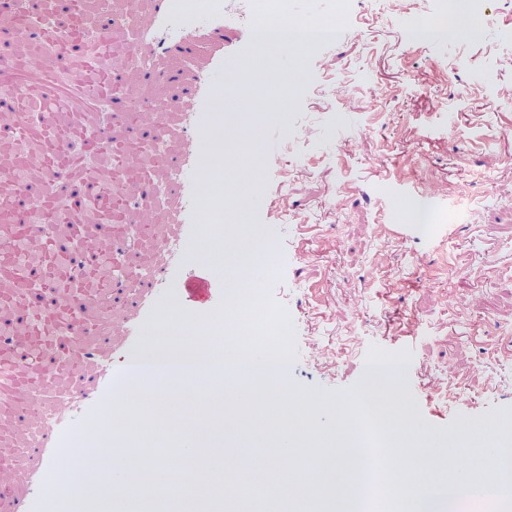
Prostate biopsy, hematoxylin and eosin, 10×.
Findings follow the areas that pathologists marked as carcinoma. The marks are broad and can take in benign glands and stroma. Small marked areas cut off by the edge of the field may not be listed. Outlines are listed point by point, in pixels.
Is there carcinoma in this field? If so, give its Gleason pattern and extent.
Benign prostatic tissue; no carcinoma.